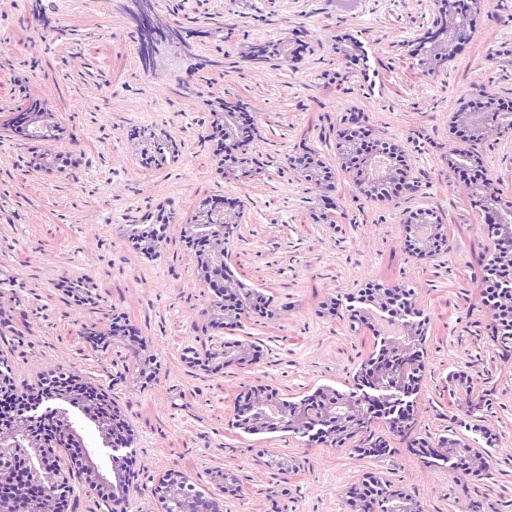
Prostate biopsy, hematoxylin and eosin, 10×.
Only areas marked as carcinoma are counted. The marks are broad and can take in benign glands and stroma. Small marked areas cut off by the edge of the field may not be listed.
Diagnosis: prostatic adenocarcinoma
Gleason pattern 4: about 70% of the tissue
Gleason pattern 3: under 5% of the tissue